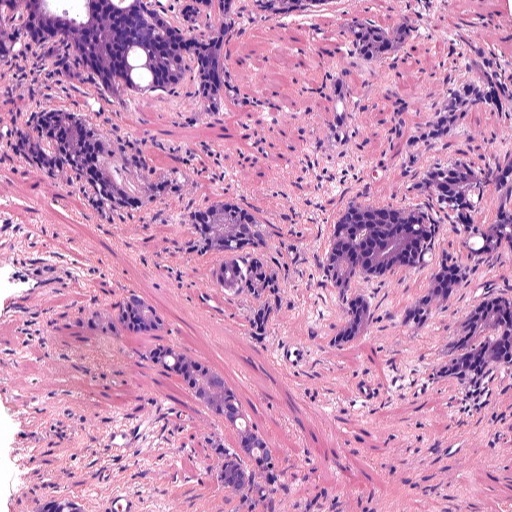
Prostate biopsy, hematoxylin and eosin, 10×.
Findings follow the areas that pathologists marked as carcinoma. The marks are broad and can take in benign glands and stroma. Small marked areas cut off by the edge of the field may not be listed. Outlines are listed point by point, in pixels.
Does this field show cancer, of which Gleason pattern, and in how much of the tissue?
Yes: prostatic adenocarcinoma, Gleason pattern 4.
Pattern 4 in about 55% of the tissue.
No cribriform glands.
Pattern 4:
(0, 0) (0, 164) (161, 230) (245, 345) (293, 309) (321, 352) (418, 334) (433, 392) (509, 372) (511, 0)